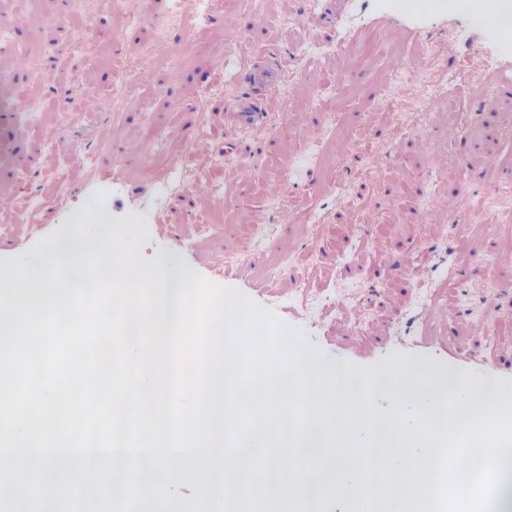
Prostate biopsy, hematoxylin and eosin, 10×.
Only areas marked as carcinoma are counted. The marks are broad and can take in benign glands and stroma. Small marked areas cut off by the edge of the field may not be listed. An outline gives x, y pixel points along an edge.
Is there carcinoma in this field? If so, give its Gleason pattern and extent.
No carcinoma. Benign prostate.